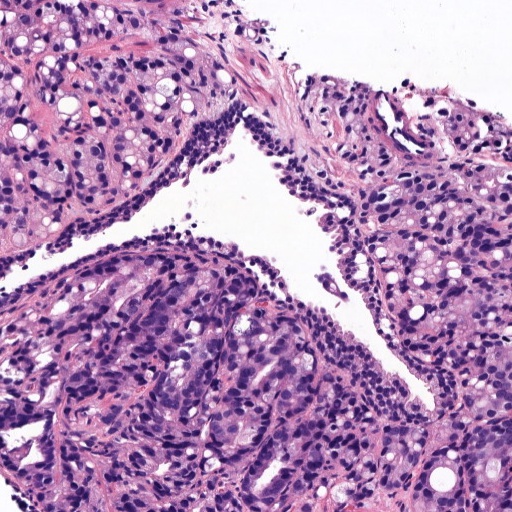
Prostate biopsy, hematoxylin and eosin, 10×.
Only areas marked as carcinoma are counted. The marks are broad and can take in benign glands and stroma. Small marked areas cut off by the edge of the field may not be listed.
Diagnosis: prostatic adenocarcinoma
Gleason pattern 4: about 25% of the tissue